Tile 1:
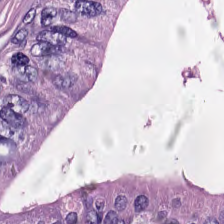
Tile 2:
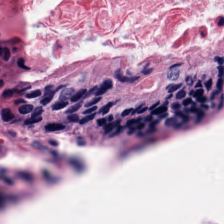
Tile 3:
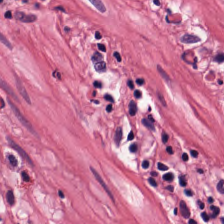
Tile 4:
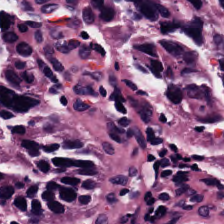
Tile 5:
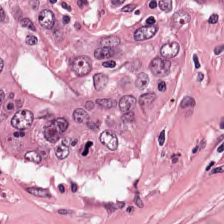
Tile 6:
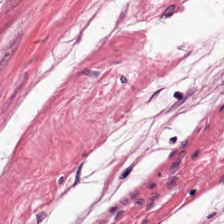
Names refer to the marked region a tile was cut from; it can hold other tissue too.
Gastric cancer specimens, H&E, small tiles scanned at 20×.
Tile 1: tumor epithelium.
Tile 2: tumor epithelium.
Tile 3: smooth muscle.
Tile 4: tumor epithelium.
Tile 5: tumor epithelium.
Tile 6: smooth muscle.